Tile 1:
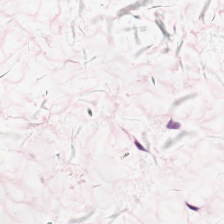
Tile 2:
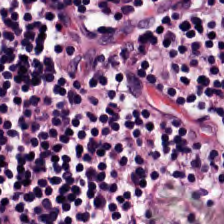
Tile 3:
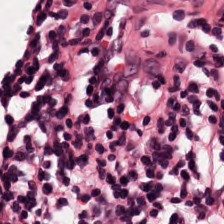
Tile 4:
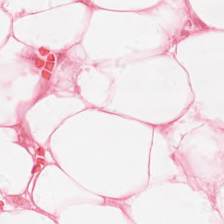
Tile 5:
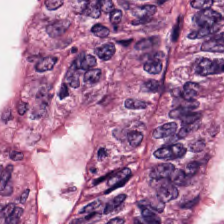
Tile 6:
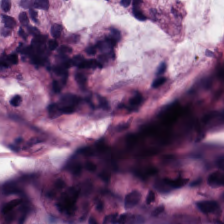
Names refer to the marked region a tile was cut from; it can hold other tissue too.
Stomach tissue of gastric cancer patients, hematoxylin and eosin.
Tile 1: mucus.
Tile 2: lymphocyte aggregate.
Tile 3: lymphocyte aggregate.
Tile 4: adipose tissue.
Tile 5: tumor epithelium.
Tile 6: tumor epithelium.